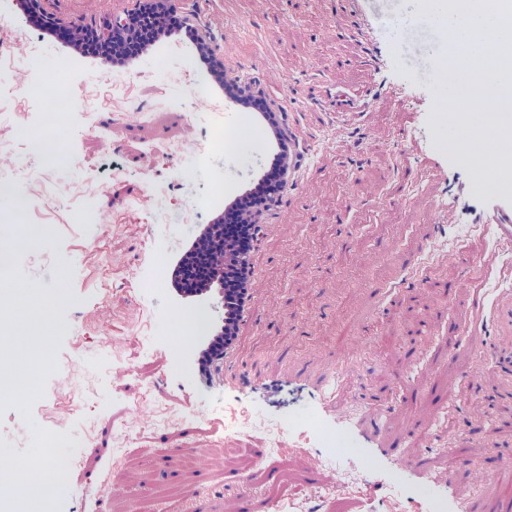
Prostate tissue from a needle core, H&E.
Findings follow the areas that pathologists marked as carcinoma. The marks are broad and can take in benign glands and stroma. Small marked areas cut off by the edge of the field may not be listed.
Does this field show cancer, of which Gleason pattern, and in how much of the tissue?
No carcinoma. Benign prostate.